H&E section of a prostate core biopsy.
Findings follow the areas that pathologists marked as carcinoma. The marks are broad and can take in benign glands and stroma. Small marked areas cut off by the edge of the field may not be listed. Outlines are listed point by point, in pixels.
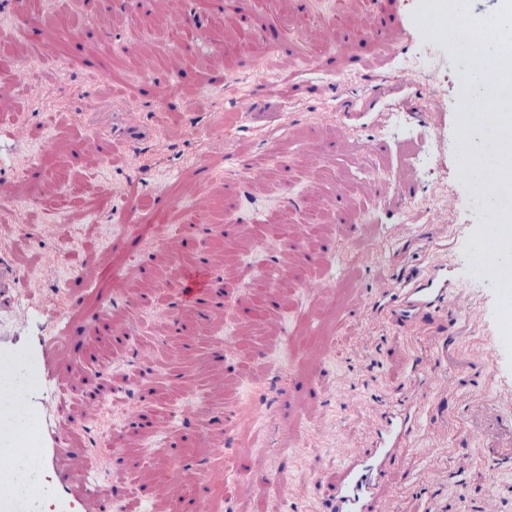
No carcinoma. Benign prostate.